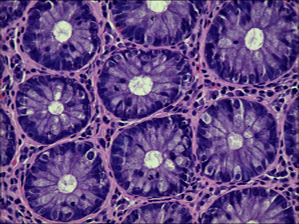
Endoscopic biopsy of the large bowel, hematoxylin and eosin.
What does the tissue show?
Bland colorectal crypts without dysplasia.